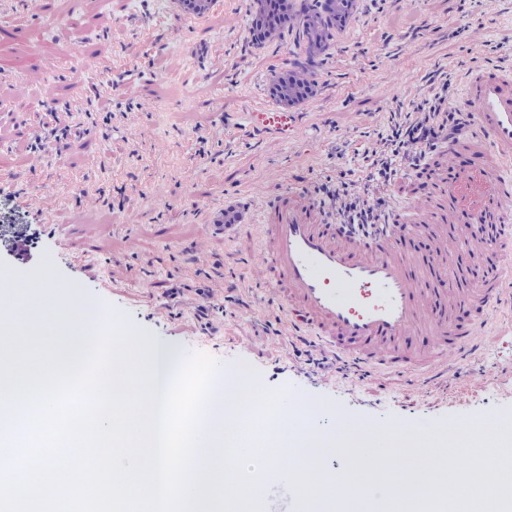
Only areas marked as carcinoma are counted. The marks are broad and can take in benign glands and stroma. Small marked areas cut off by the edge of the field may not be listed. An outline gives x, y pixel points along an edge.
Prostate needle biopsy, H&E, 10×.
Diagnosis: prostatic adenocarcinoma
Gleason pattern 5: about 10% of the tissue
Gleason pattern 4: about 5% of the tissue
Gleason pattern 3: under 5% of the tissue
Pattern 5:
511,32 507,37 497,37 496,27 488,26 482,20 470,20 432,39 425,45 425,50 457,43 460,45 458,50 471,62 464,70 466,84 462,98 452,98 455,74 450,72 450,66 437,64 425,71 410,90 396,90 387,97 388,108 382,116 383,132 370,142 328,145 320,151 320,158 331,162 336,167 319,176 312,172 286,175 270,187 269,202 284,188 312,189 327,199 338,224 358,238 367,239 375,229 385,229 392,216 391,181 397,175 412,175 426,158 444,145 477,138 481,142 495,141 483,121 480,103 473,95 472,80 477,70 511,73
Pattern 4:
251,0 255,9 247,50 265,50 277,40 291,48 284,51 285,68 264,77 266,103 274,112 290,113 317,102 323,80 316,70 334,46 332,37 346,36 363,0
Pattern 3:
250,201 231,201 224,203 222,206 219,206 210,213 211,224 208,243 202,246 200,244 199,236 196,236 184,245 178,252 183,260 182,267 185,268 191,275 196,275 197,281 194,285 173,282 158,295 159,300 166,305 179,301 183,297 199,297 200,299 193,305 192,320 196,330 205,334 206,337 210,338 211,340 214,340 215,338 221,337 225,334 224,325 216,317 216,311 221,304 227,302 229,304 235,305 236,307 243,308 244,310 256,310 253,300 234,296 240,291 240,287 238,285 226,284 222,287 216,288 205,283 206,281 215,282 217,284 218,279 227,279 228,275 222,270 227,262 225,262 222,258 222,254 219,254 216,251 208,251 207,246 218,236 226,234 231,229 236,228 242,222 246,221 251,209